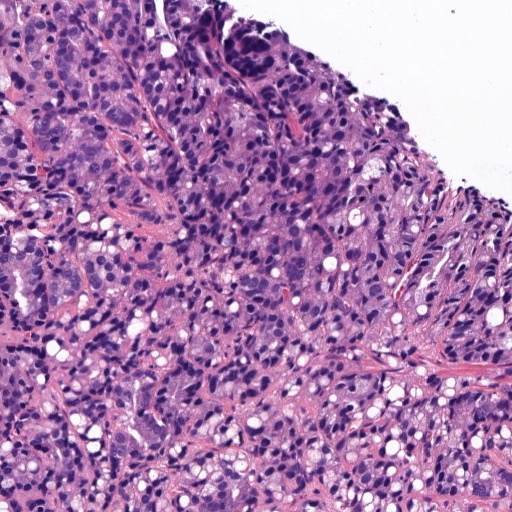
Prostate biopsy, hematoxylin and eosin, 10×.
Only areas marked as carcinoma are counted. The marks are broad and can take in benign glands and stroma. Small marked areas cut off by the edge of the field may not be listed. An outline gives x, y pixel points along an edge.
Diagnosis: adenocarcinoma
Gleason pattern 5: under 5% of the tissue
Pattern 5:
301,443 301,469 323,491 331,511 486,511 471,500 427,499 413,492 408,461 418,434 406,412 414,399 384,374 372,372 373,388 361,398 360,417 336,443 316,434